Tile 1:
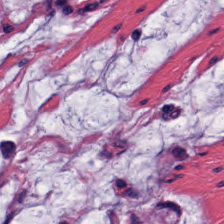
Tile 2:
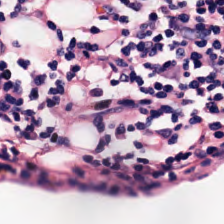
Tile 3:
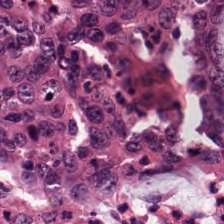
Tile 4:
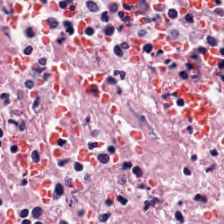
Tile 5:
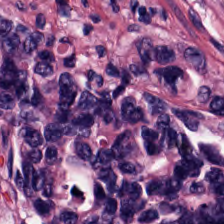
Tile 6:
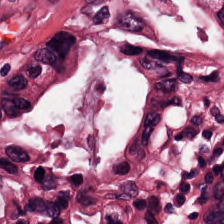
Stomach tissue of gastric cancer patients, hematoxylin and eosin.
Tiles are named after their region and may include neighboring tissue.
Tile 1: mucus.
Tile 2: lymphocyte aggregate.
Tile 3: tumor epithelium.
Tile 4: debris.
Tile 5: tumor epithelium.
Tile 6: tumor epithelium.